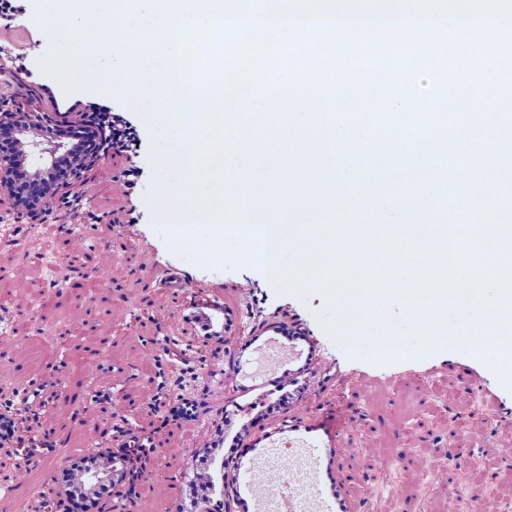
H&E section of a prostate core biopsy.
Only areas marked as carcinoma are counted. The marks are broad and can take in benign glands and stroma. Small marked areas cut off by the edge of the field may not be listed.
No carcinoma. Benign prostate.